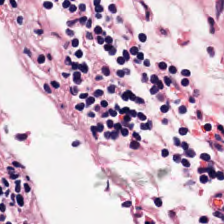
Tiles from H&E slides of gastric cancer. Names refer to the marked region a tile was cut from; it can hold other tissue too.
Lymphocyte aggregate.
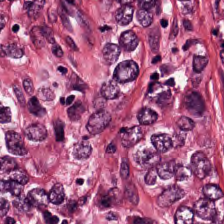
Tumor epithelium.
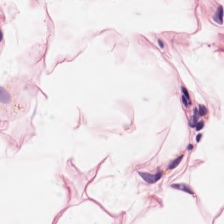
Adipose tissue.
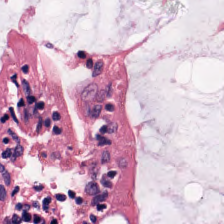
Mucin.
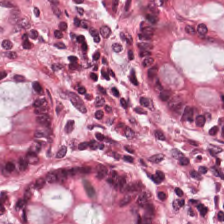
Normal gastric mucosa.
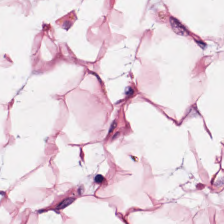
Adipose tissue.